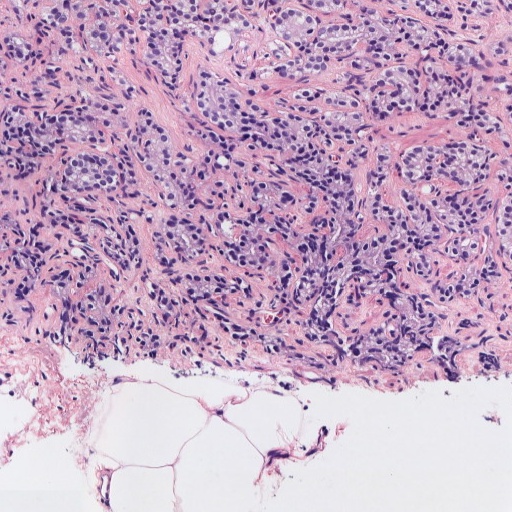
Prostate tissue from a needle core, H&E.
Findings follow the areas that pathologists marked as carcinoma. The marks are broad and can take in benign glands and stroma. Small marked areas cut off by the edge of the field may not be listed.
Adenocarcinoma of the prostate, Gleason pattern 4 in nearly all of the tissue.